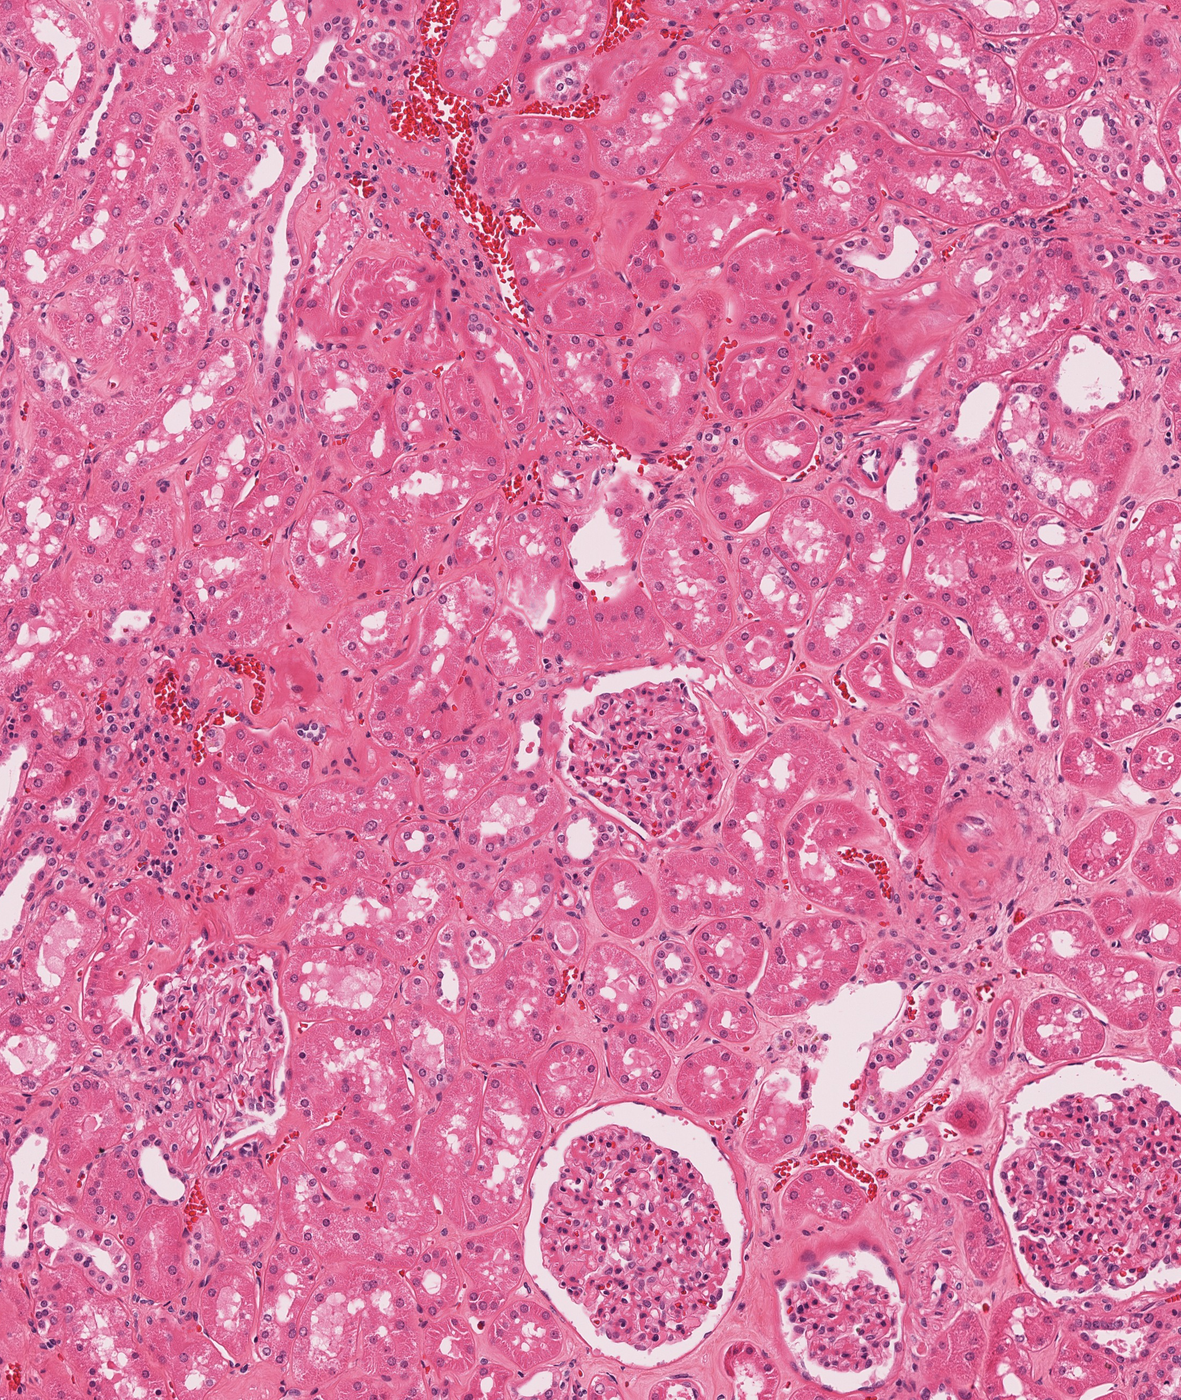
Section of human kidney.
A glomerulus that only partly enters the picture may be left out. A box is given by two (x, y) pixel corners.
5 glomeruli, none sclerotic.
Non-sclerosed:
- (148, 945)-(296, 1154)
- (519, 1100)-(760, 1375)
- (544, 666)-(730, 843)
- (773, 1247)-(911, 1394)
- (983, 1046)-(1180, 1327) (cut by the edge)